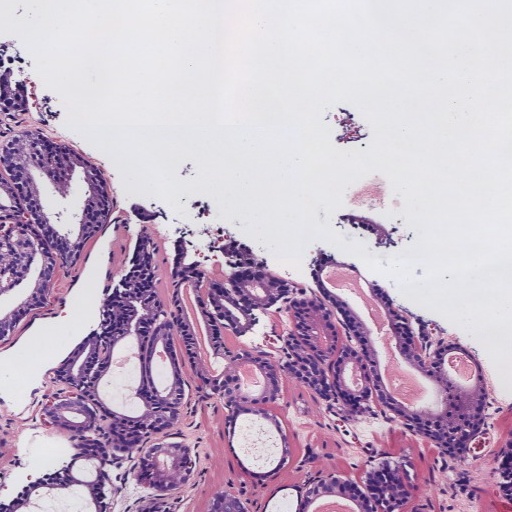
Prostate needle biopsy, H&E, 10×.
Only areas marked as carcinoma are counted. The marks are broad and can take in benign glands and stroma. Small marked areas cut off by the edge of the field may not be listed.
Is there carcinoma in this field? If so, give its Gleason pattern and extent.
Yes: adenocarcinoma of the prostate, Gleason pattern 3.
Pattern 3 in about 90% of the tissue.